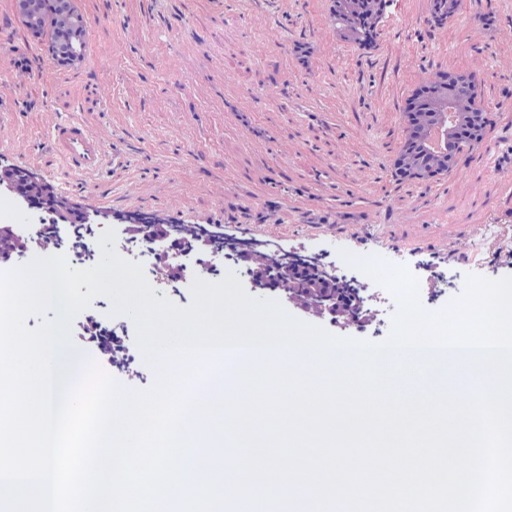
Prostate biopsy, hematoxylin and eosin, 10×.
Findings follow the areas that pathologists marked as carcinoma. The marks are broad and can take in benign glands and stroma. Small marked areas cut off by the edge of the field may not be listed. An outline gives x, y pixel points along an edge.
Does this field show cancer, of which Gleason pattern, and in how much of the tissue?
Yes: adenocarcinoma of the prostate, Gleason pattern 4.
Pattern 4 in about 10% of the tissue.
Pattern 4:
16,0 18,29 26,42 37,47 49,35 48,54 55,66 76,70 85,62 96,21 94,11 78,0
326,0 332,22 329,31 338,33 343,48 355,54 379,53 376,38 384,23 404,29 406,18 399,13 399,0
469,73 452,81 427,81 427,75 412,89 409,126 394,165 394,174 402,182 417,182 451,169 462,151 482,145 494,134 495,121 483,118 486,109 481,103 473,104 477,88